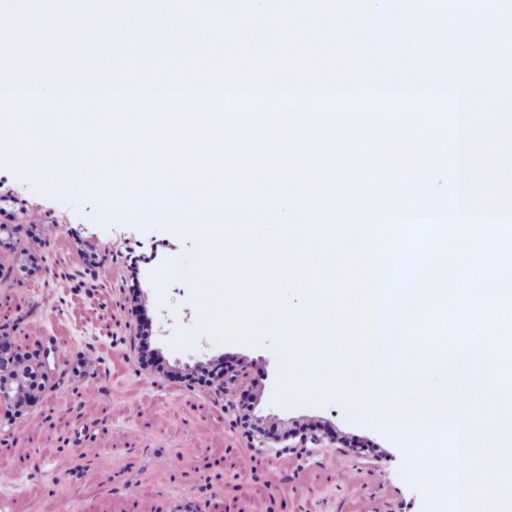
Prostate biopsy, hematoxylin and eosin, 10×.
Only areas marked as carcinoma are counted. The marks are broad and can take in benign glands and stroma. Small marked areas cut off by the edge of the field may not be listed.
Adenocarcinoma of the prostate, Gleason pattern 4 in under 5% of the tissue.